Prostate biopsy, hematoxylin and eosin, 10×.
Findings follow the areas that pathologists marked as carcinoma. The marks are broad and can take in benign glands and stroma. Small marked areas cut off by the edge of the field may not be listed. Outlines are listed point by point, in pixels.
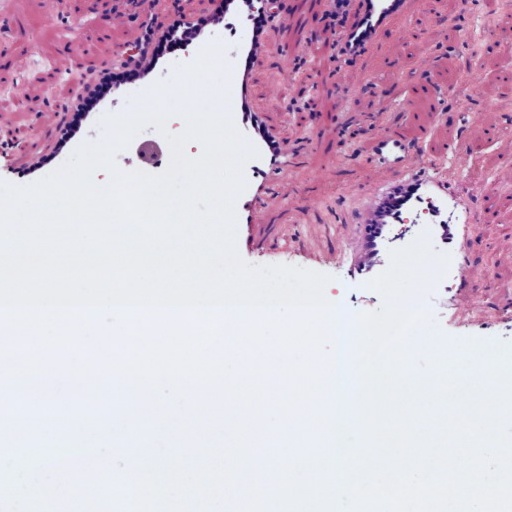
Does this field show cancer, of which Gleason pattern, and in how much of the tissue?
Benign prostatic tissue; no carcinoma.